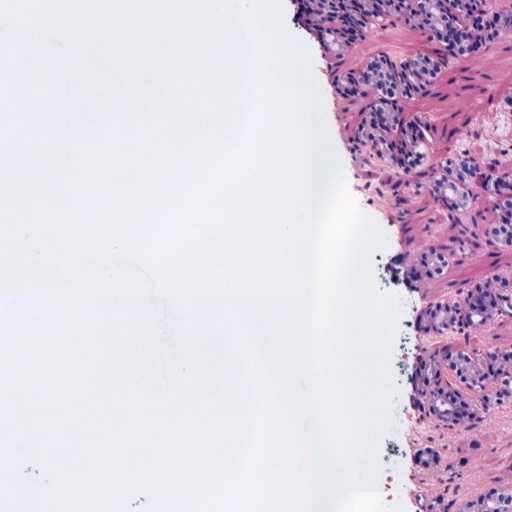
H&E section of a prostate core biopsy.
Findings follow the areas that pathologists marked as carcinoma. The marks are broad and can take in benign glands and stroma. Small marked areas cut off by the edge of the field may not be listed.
Adenocarcinoma, Gleason pattern 4 in about 90% of the tissue.